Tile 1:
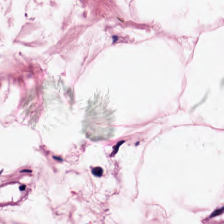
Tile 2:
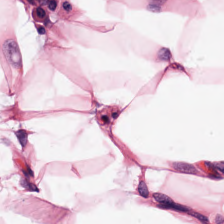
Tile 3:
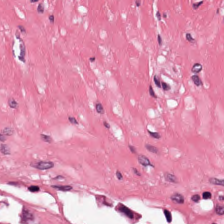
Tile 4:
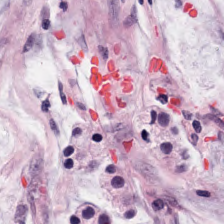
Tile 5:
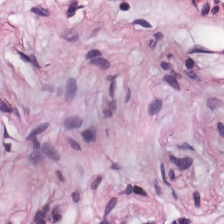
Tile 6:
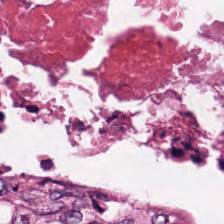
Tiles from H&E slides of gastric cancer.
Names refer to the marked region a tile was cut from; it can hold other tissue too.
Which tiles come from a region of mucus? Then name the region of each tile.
None of them.
Tile 1: adipose tissue.
Tile 2: adipose tissue.
Tile 3: muscle.
Tile 4: stroma.
Tile 5: stroma.
Tile 6: debris.